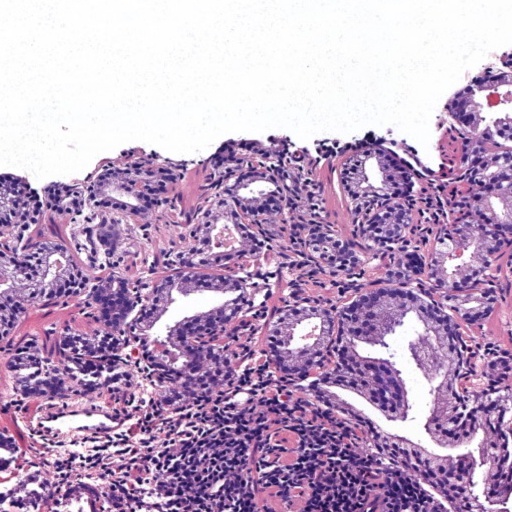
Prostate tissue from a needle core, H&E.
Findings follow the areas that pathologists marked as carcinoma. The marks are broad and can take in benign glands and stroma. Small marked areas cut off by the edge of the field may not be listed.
Diagnosis: adenocarcinoma
Gleason pattern 3: under 5% of the tissue